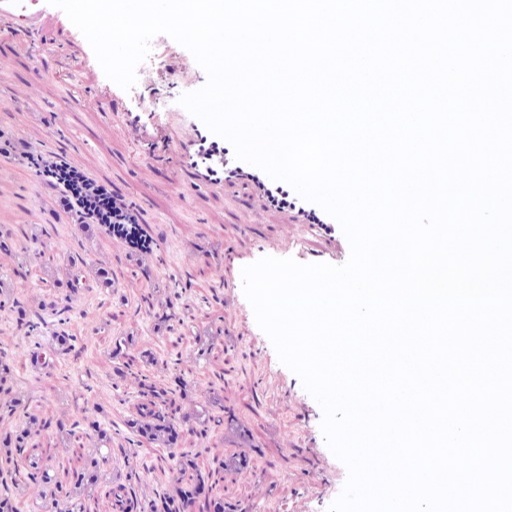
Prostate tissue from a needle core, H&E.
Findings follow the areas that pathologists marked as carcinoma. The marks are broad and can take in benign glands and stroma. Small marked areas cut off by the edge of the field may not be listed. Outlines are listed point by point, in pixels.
Diagnosis: prostatic adenocarcinoma
Gleason pattern 5: about 10% of the tissue
Pattern 5:
0,344 0,511 100,511 106,471 122,446 116,419 102,402 34,378